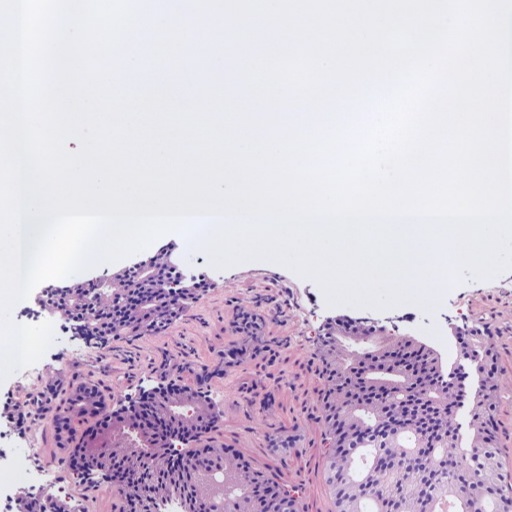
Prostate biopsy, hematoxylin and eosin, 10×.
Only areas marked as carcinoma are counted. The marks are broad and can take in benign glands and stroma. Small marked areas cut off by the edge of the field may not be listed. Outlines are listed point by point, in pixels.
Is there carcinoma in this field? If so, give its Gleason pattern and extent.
Yes: prostatic adenocarcinoma, Gleason pattern 4.
Pattern 4 in about 80% of the tissue.
Cribriform glands are present.
Pattern 4:
(54, 297) (88, 326) (89, 353) (29, 382) (9, 410) (78, 511) (317, 511) (311, 436) (283, 419) (278, 380) (297, 343) (278, 317) (233, 294) (218, 343) (191, 353) (162, 340) (217, 289) (177, 257); excluding (153, 343) (152, 353) (158, 368) (168, 373) (150, 380) (133, 390) (127, 391) (120, 396) (114, 396) (112, 393) (115, 375) (113, 367) (118, 358) (126, 353)
(317, 323) (300, 355) (300, 394) (317, 427) (327, 511) (511, 511) (504, 323) (460, 327) (460, 374) (447, 383) (406, 330) (339, 314)